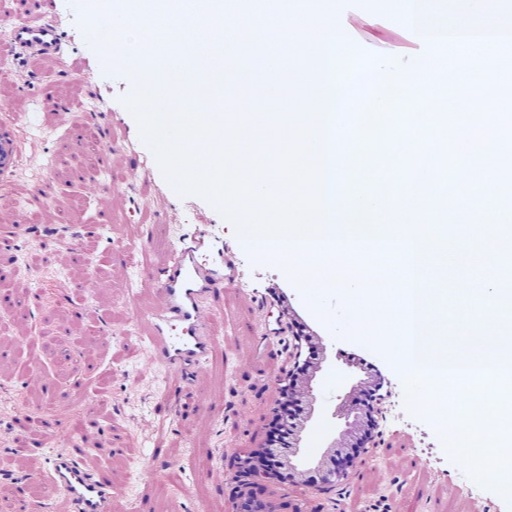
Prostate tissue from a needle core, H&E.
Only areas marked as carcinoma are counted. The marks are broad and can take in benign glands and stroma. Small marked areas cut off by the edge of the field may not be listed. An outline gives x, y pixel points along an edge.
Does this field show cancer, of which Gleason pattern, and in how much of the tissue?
Benign prostatic tissue; no carcinoma.